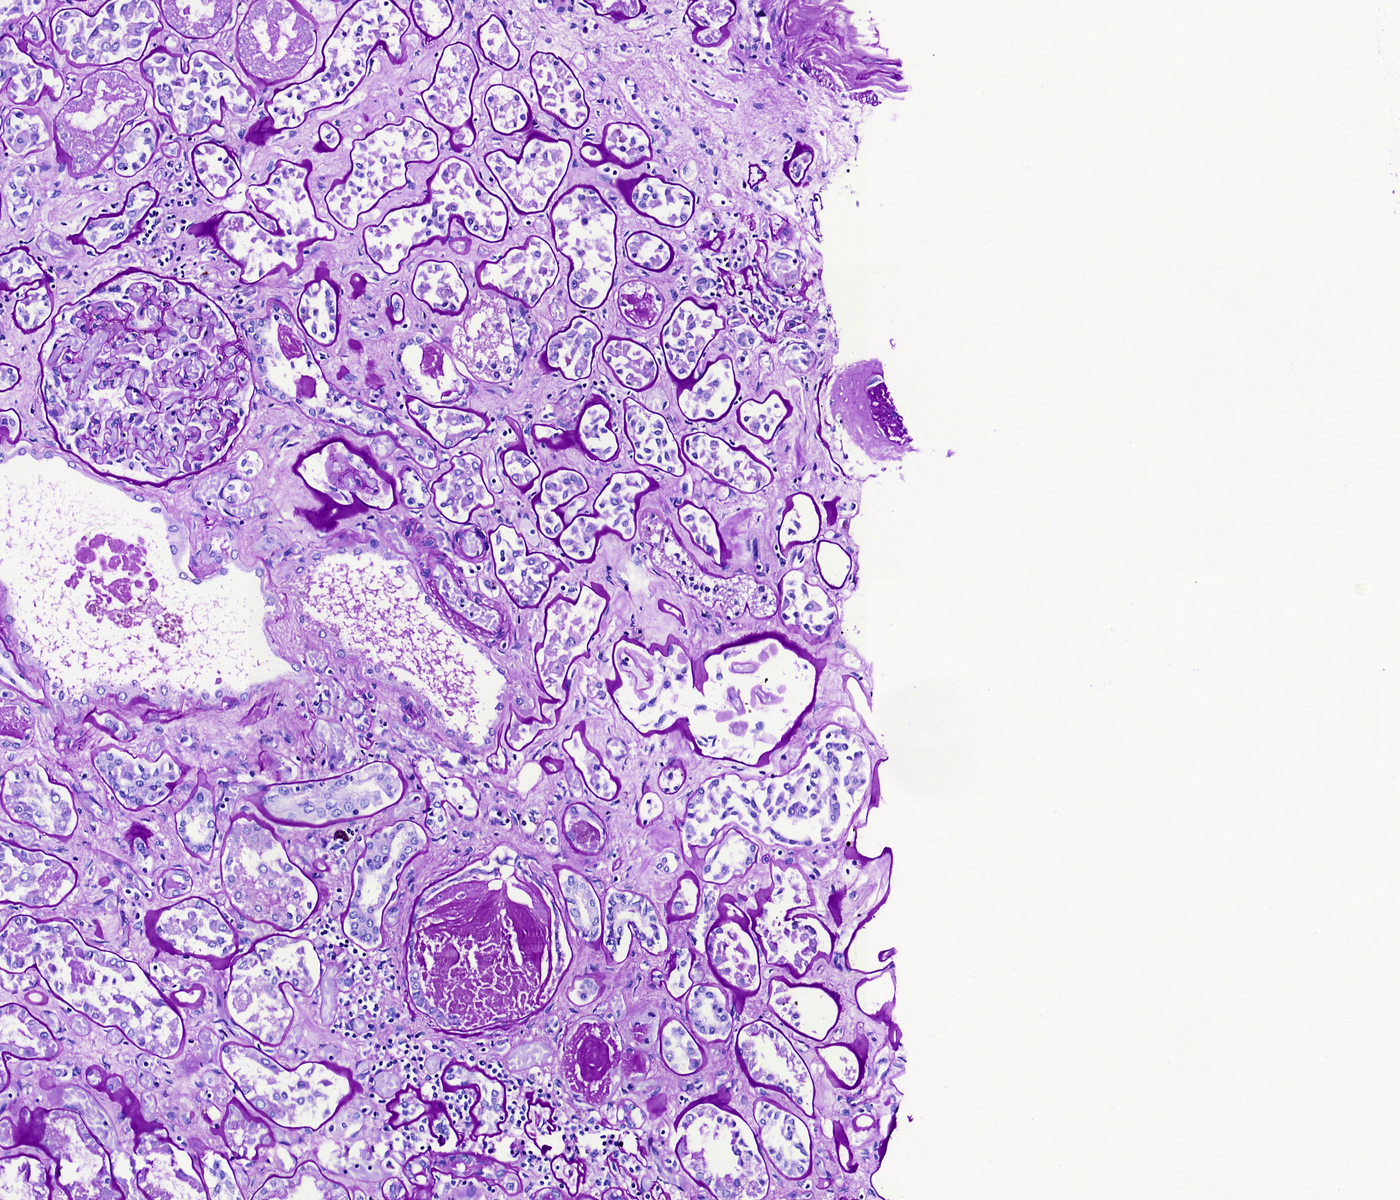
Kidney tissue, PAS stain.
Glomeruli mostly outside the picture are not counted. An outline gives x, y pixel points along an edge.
3 glomeruli: 1 normal and 2 sclerosed.
Sclerosed:
- (500, 849) (413, 897) (396, 933) (396, 968) (411, 999) (432, 1025) (462, 1034) (531, 1016) (558, 996) (568, 967) (567, 931) (541, 870)
- (842, 356) (818, 378) (813, 392) (814, 412) (834, 469) (864, 484) (893, 472) (906, 460) (916, 431) (879, 361) (867, 356)
Normal:
- (127, 269) (50, 309) (32, 350) (36, 394) (51, 438) (85, 469) (174, 484) (213, 464) (245, 429) (243, 342) (221, 297) (185, 278)